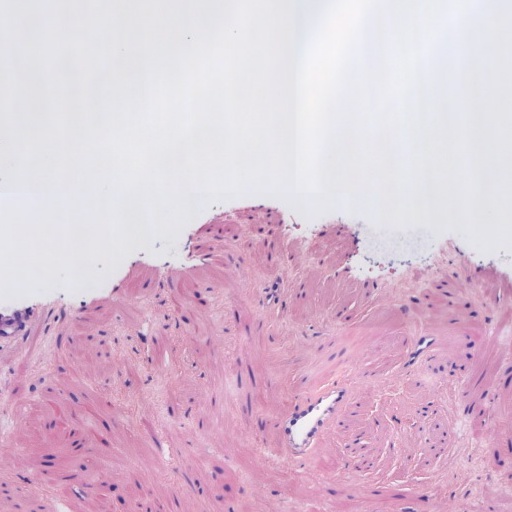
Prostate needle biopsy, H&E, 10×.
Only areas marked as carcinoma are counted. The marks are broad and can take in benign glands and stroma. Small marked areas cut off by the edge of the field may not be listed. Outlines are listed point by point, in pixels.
No carcinoma. Benign prostate.